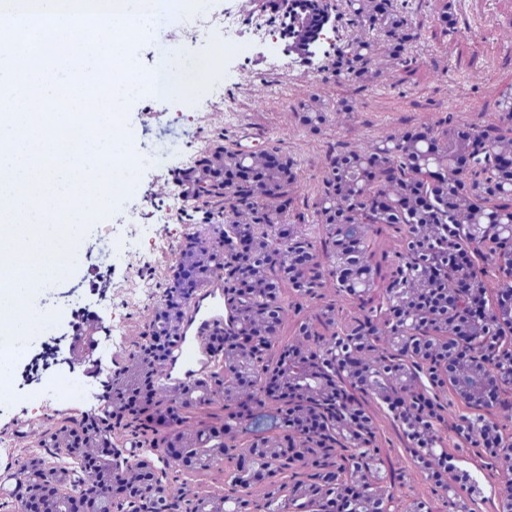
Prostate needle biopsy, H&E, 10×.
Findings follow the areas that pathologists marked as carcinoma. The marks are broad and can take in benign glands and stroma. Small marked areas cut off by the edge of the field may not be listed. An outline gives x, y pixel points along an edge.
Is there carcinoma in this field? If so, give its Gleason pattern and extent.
Yes: prostatic adenocarcinoma, Gleason pattern 4.
Pattern 4 in nearly all of the tissue.
No cribriform glands.
Pattern 4:
(234, 1) (215, 22) (257, 48) (221, 91) (134, 113) (142, 150) (186, 159) (53, 294) (65, 329) (15, 386) (65, 368) (92, 392) (0, 407) (0, 511) (511, 511) (511, 0)